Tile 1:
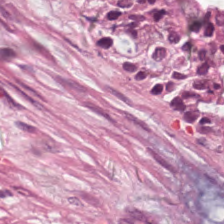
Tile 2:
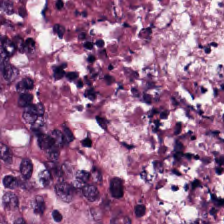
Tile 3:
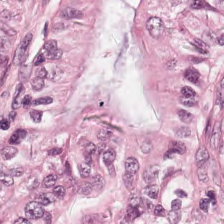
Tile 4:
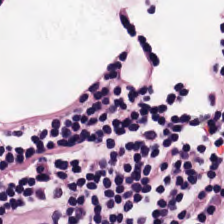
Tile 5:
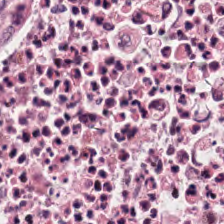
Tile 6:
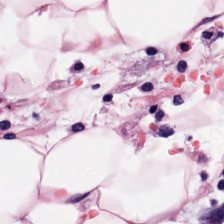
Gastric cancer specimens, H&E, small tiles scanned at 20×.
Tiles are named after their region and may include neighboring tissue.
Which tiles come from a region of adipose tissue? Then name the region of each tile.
Tile 6.
Tile 1: stroma.
Tile 2: debris.
Tile 3: tumor epithelium.
Tile 4: lymphocyte aggregate.
Tile 5: debris.
Tile 6: adipose tissue.